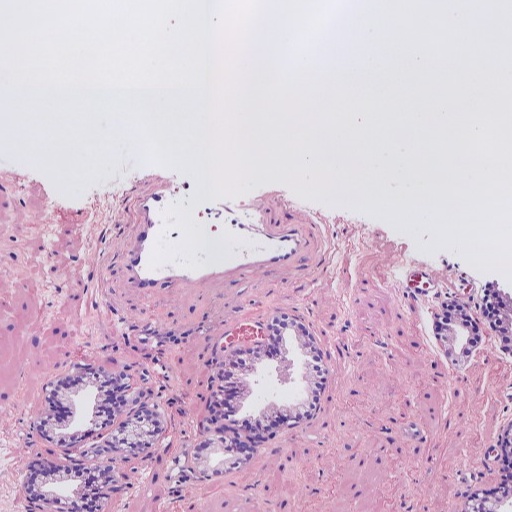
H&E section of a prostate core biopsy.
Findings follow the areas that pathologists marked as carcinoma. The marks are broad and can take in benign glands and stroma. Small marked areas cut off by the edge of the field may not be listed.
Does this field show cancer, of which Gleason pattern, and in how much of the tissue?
No carcinoma. Benign prostate.